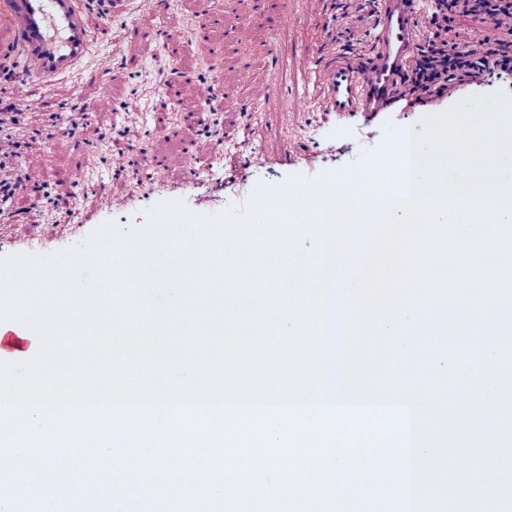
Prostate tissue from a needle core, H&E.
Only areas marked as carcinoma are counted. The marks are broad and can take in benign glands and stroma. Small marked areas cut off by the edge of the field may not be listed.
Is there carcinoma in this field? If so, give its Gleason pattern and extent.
Benign prostatic tissue; no carcinoma.